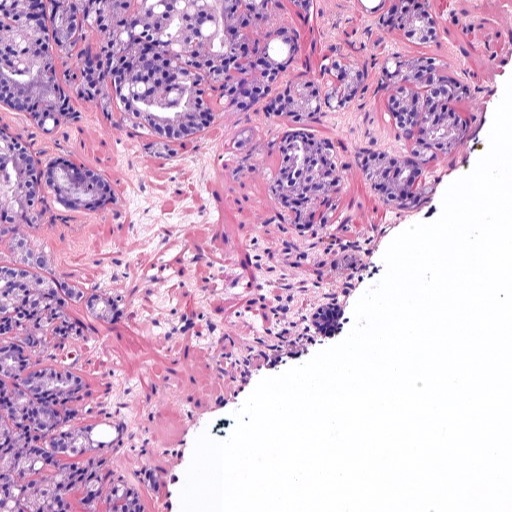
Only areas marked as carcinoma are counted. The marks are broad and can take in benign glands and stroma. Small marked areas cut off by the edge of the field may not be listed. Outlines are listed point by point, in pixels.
Prostate biopsy, hematoxylin and eosin, 10×.
Diagnosis: adenocarcinoma
Gleason pattern 4: about 50% of the tissue
Gleason pattern 3: under 5% of the tissue
No cribriform glands.
Pattern 4:
(0, 122) (0, 511) (151, 511) (127, 477) (97, 469) (124, 431) (99, 420) (74, 422) (67, 414) (83, 400) (76, 375) (30, 361) (71, 300) (35, 240) (38, 171)
(0, 0) (1, 109) (54, 140) (86, 104) (157, 160) (184, 161) (206, 136) (232, 186) (278, 179) (273, 214) (299, 236) (330, 224) (341, 194) (413, 207) (468, 130) (454, 103) (468, 85) (440, 76) (445, 54) (392, 50) (361, 69) (323, 48) (312, 0)
Pattern 3:
(43, 164) (47, 191) (63, 211) (76, 213) (93, 211) (96, 214) (103, 208) (117, 203) (115, 192) (97, 173) (80, 168) (68, 158) (58, 155) (48, 157)
(378, 16) (377, 25) (408, 46) (429, 46) (439, 32) (433, 16) (426, 8) (413, 2) (416, 0) (394, 0)